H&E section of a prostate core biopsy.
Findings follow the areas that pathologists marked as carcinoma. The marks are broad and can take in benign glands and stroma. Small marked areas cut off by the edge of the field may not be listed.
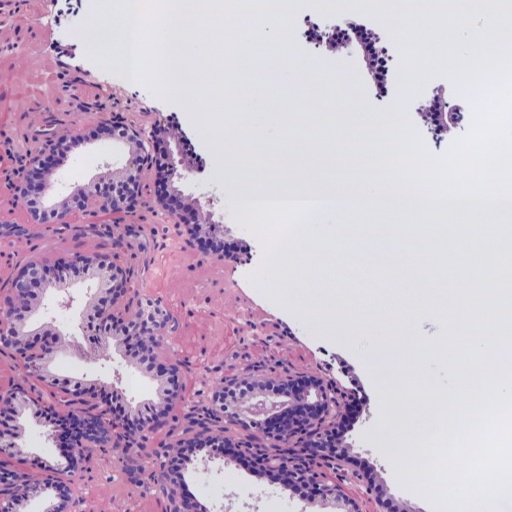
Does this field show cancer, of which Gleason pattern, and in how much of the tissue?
Benign prostatic tissue; no carcinoma.